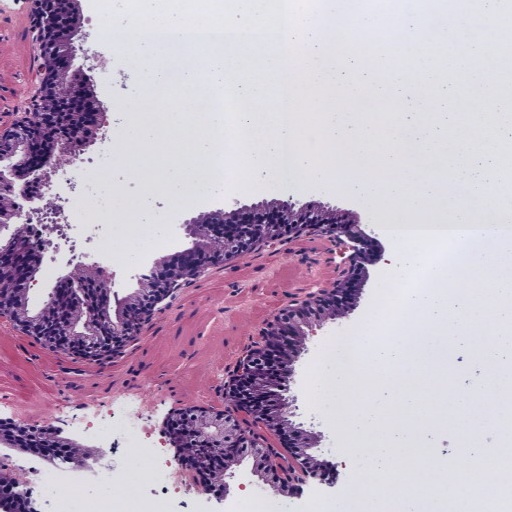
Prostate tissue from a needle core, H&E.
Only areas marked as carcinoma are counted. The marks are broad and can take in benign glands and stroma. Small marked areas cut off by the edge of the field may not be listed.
No carcinoma. Benign prostate.